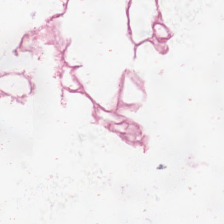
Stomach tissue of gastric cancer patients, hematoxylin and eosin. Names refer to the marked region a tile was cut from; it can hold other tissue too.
Adipose tissue.
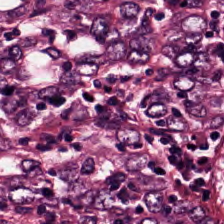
Tumor epithelium.
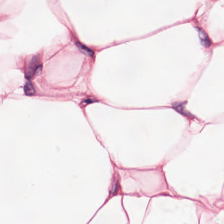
Adipose tissue.
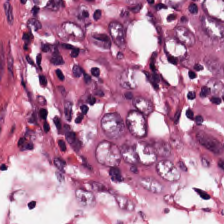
Tumor epithelium.